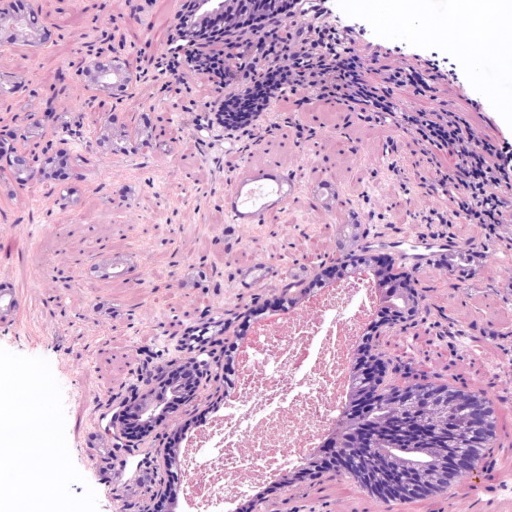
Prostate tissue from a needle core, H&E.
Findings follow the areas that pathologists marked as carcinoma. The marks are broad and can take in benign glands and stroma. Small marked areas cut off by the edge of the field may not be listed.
Diagnosis: prostatic adenocarcinoma
Gleason pattern 4: about 10% of the tissue